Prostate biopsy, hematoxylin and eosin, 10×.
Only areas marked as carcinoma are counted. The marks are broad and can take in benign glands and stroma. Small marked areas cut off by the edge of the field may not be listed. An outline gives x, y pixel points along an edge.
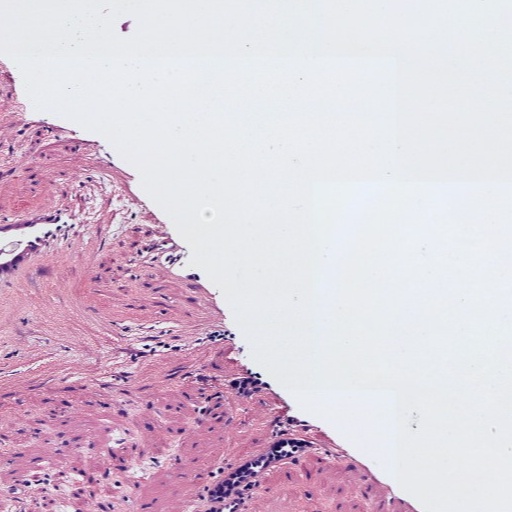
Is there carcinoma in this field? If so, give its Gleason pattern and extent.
No carcinoma. Benign prostate.